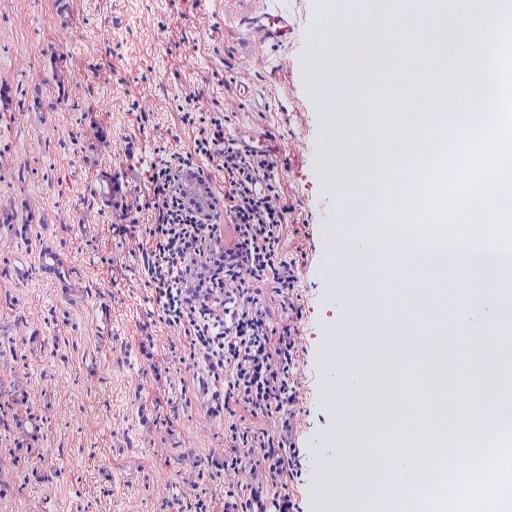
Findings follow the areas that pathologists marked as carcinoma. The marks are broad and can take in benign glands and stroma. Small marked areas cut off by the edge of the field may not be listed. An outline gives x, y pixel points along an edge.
H&E section of a prostate core biopsy.
Adenocarcinoma of the prostate, Gleason pattern 5 in about 75% of the tissue.
Pattern 5:
0,57 0,511 267,511 302,155 138,161 50,35